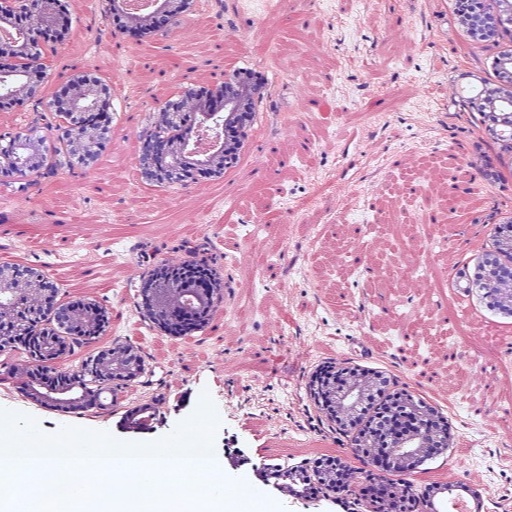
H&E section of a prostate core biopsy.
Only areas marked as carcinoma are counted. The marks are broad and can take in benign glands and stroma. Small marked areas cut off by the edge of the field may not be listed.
Prostatic adenocarcinoma, Gleason pattern 3 in about 60% of the tissue.